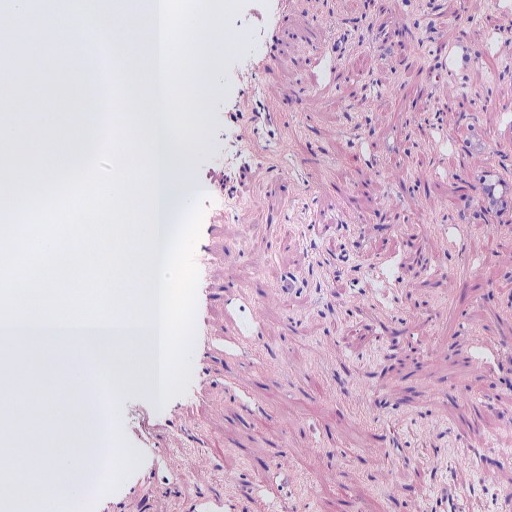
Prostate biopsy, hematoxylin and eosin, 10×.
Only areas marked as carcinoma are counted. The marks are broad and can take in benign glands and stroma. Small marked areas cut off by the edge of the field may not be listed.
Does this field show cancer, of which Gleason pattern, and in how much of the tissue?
Yes: adenocarcinoma, Gleason pattern 4.
Pattern 4 in under 5% of the tissue.
No cribriform glands.